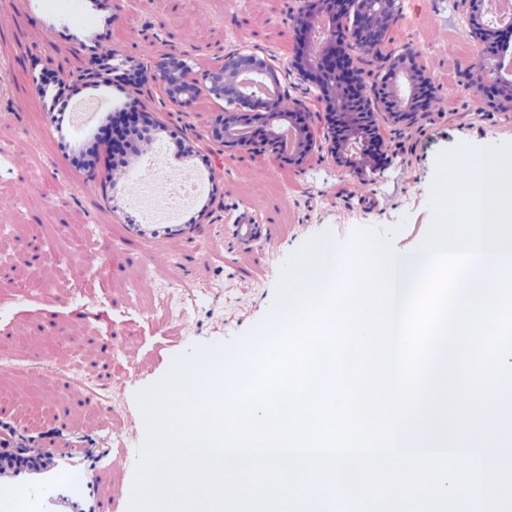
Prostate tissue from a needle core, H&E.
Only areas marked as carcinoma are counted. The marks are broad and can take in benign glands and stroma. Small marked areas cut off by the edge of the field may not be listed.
Adenocarcinoma, Gleason pattern 3 in about 20% of the tissue.